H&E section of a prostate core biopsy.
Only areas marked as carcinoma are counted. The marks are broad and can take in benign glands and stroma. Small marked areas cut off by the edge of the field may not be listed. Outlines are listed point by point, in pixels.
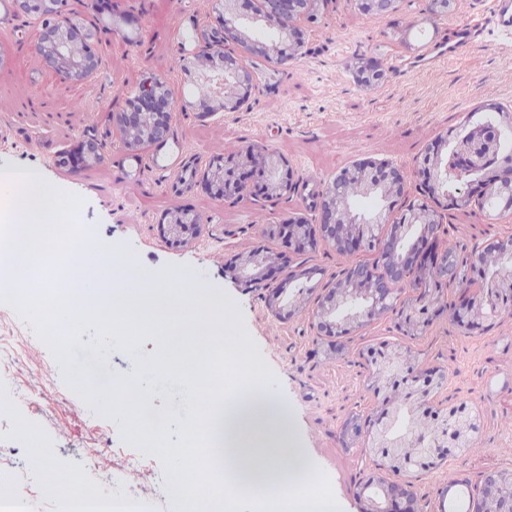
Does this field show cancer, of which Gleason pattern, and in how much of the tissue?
Yes: prostatic adenocarcinoma, Gleason pattern 3.
Pattern 3 in about 85% of the tissue.
Pattern 3:
(0, 0) (0, 156) (236, 276) (310, 345) (360, 511) (448, 511) (452, 491) (511, 511) (511, 101) (341, 179) (259, 133) (511, 49) (511, 0)